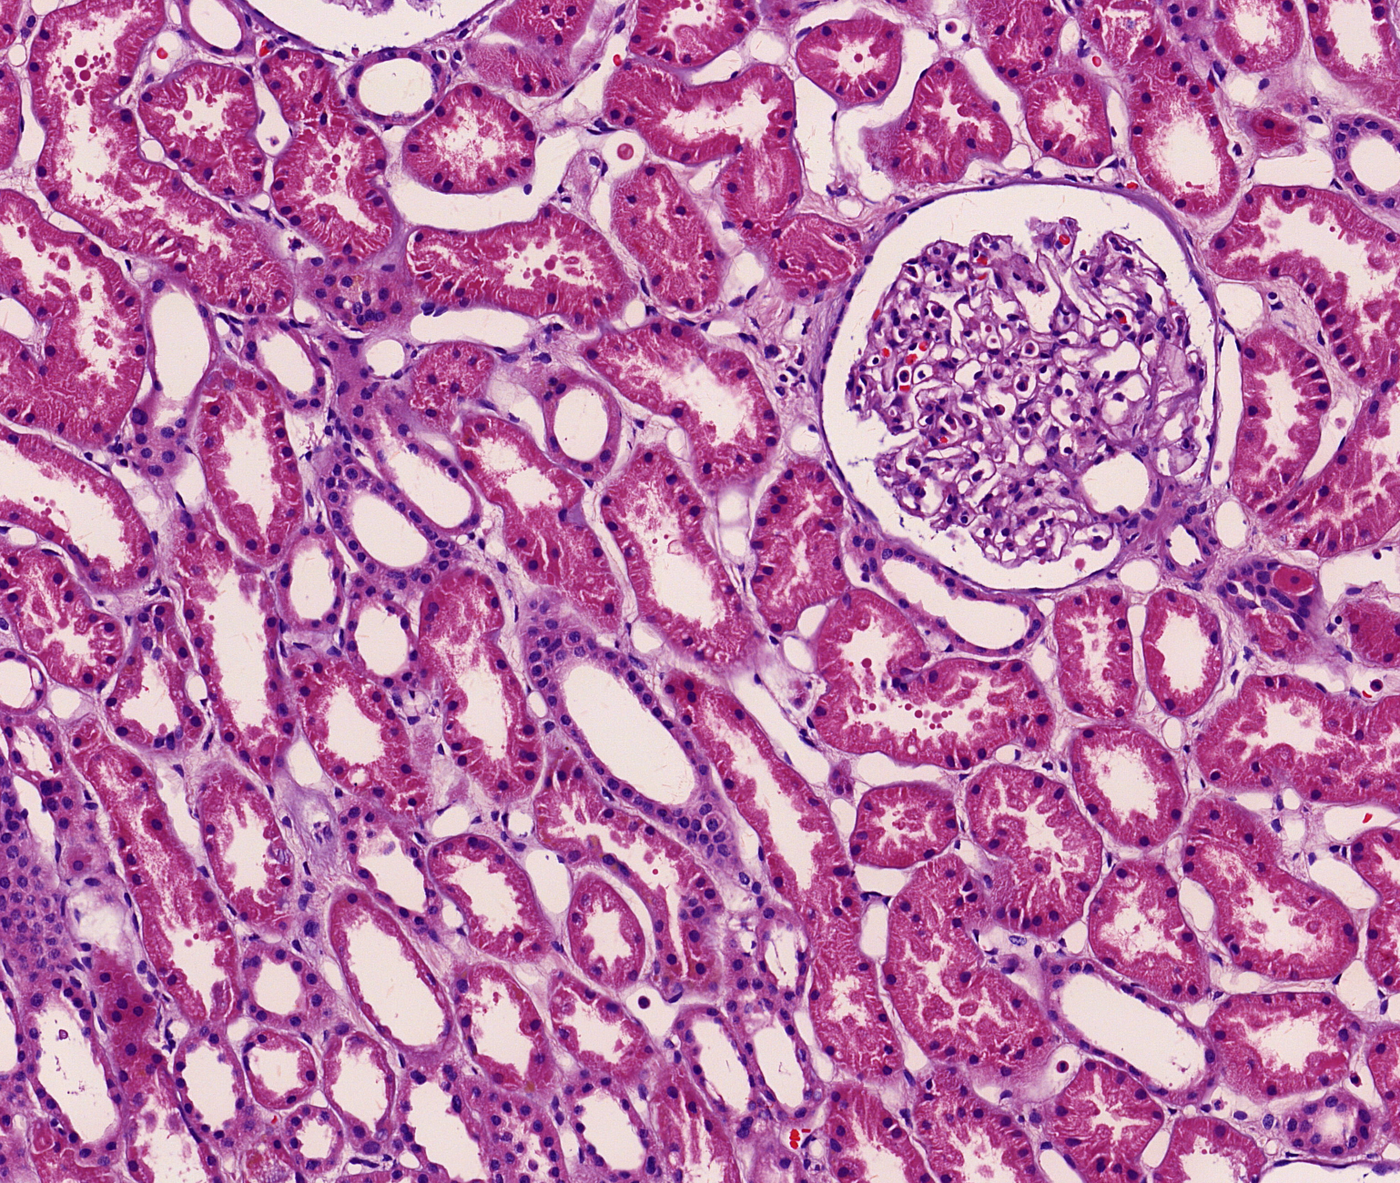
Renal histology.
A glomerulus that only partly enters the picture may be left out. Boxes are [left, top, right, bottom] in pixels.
Non-sclerosed glomerulus: [814, 179, 1244, 606]
One non-sclerosed glomerulus.